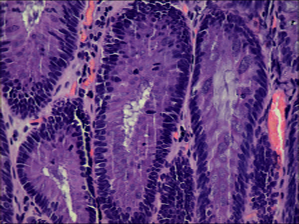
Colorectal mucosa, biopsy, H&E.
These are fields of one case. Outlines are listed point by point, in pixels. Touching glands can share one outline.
Epithelium in the picture above:
86,0 0,0 0,88 13,115 36,114 68,64
0,113 0,223 12,223 10,161 5,135 5,124
69,98 23,143 16,166 25,190 53,223 95,223 82,100
167,3 135,0 103,40 94,92 95,172 109,223 148,222 156,174 180,124 190,41 183,17
180,151 162,184 159,223 188,223 192,215 192,174 187,158
214,10 196,36 192,78 200,223 243,223 243,177 265,92 264,64 243,20
235,0 250,11 269,10 280,19 281,60 285,67 292,65 298,70 298,0
263,133 254,156 250,204 257,213 258,223 271,223 270,209 278,197 275,189 275,152
298,82 293,85 287,102 285,161 289,175 283,223 298,223
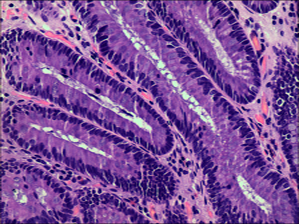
Epithelium in the picture above:
0,33 0,59 17,90 29,90 162,153 173,146 171,130 157,112 87,58 33,30
0,115 3,132 26,150 61,160 153,202 176,196 172,174 118,137 33,104 13,105
0,160 0,223 69,220 72,202 63,186 26,163 12,158
74,0 83,26 97,32 99,53 138,78 201,161 220,223 298,223 298,199 287,179 260,156 241,115 141,0
79,191 77,201 85,211 83,223 149,223 139,210 121,202 114,194 97,194 90,188
147,0 228,95 243,103 254,98 260,84 256,57 221,0
164,206 167,216 164,219 164,223 187,223 186,217 184,215 184,211 179,205 175,206 165,205
242,0 246,5 258,12 266,12 275,6 277,0
274,48 277,55 271,86 274,116 280,126 282,148 298,184 298,55 286,47
Impression: low-grade dysplasia (intraepithelial neoplasia).